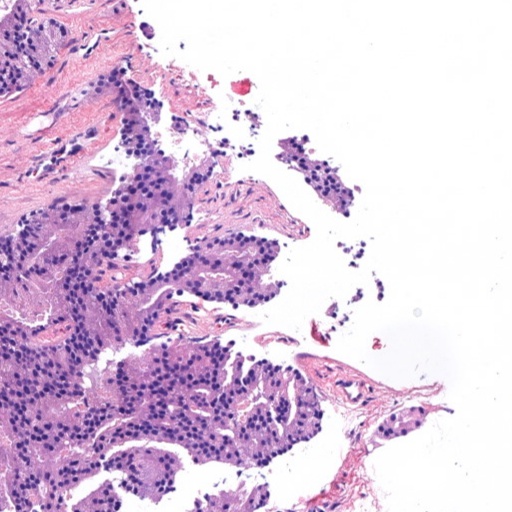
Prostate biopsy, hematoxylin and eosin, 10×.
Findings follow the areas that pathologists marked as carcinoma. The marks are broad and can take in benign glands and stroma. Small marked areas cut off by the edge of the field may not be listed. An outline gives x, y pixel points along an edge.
Diagnosis: adenocarcinoma
Gleason pattern 4: about 50% of the tissue
Pattern 4:
133,74 91,147 112,166 112,180 45,200 14,233 0,230 0,511 69,511 127,438 216,465 255,465 310,450 333,428 318,372 248,341 147,341 114,390 83,386 91,363 166,304 257,299 278,277 280,247 253,232 214,235 160,274 142,276 120,261 136,239 175,231 183,219 172,160
45,0 0,0 0,96 27,84 65,50 66,30